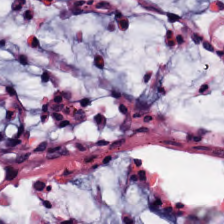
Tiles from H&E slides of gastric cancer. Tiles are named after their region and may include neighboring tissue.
Mucus.
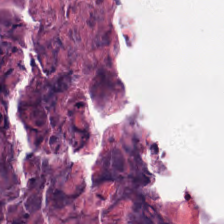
Tumor epithelium.